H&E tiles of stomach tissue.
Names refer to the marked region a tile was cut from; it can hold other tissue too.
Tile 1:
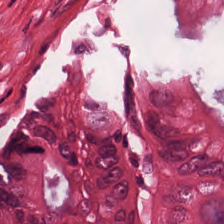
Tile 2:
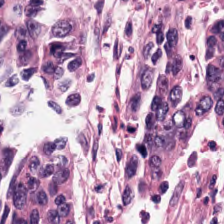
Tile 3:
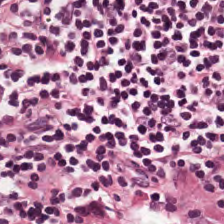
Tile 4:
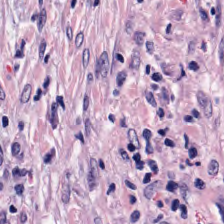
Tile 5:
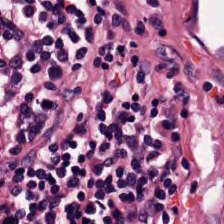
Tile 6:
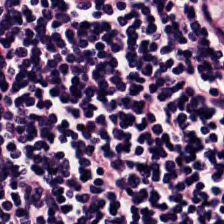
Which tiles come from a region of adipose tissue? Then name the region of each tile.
None of them.
Tile 1: tumor epithelium.
Tile 2: tumor epithelium.
Tile 3: lymphocyte aggregate.
Tile 4: stroma.
Tile 5: lymphocyte aggregate.
Tile 6: lymphocyte aggregate.